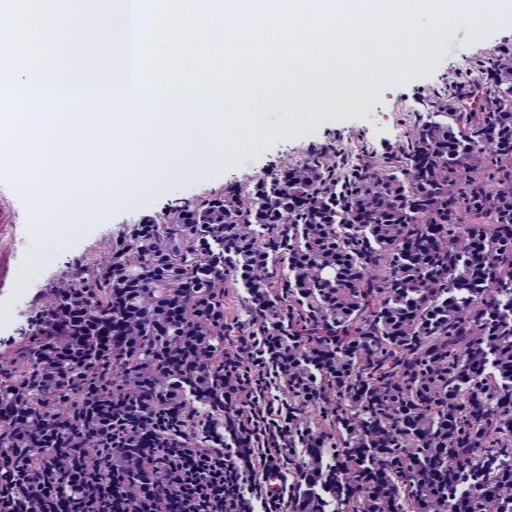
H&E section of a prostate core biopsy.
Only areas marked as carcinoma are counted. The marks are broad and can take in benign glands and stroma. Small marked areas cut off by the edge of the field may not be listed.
Diagnosis: prostatic adenocarcinoma
Gleason pattern 5: nearly all of the tissue